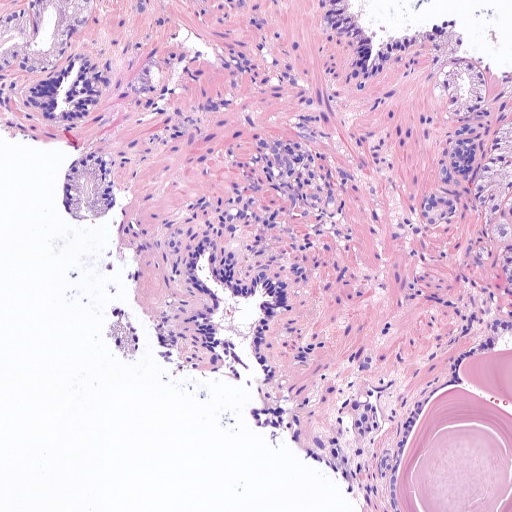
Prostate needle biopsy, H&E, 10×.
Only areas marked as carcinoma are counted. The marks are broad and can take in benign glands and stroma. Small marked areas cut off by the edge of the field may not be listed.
Adenocarcinoma, Gleason pattern 3 in about 10% of the tissue.